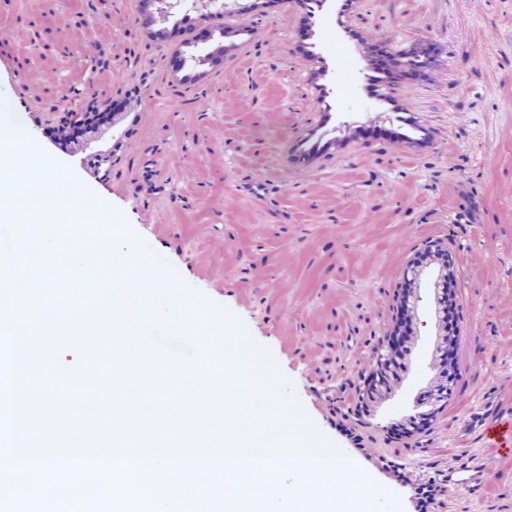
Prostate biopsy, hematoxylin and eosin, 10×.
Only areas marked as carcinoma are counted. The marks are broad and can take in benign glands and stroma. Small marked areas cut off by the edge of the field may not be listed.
Benign prostatic tissue; no carcinoma.